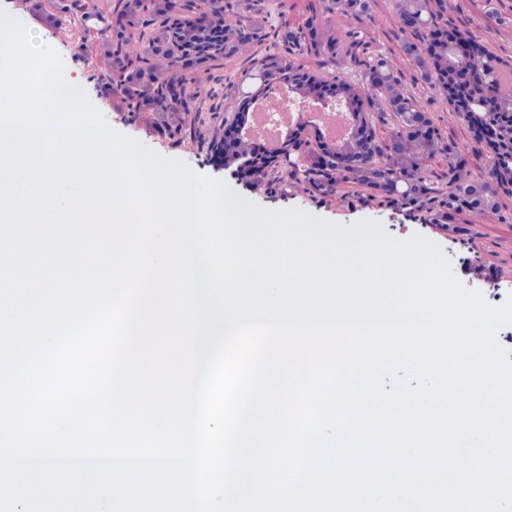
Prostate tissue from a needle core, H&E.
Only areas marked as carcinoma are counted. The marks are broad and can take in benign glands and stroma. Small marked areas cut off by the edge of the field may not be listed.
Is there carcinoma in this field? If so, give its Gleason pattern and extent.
Yes: prostatic adenocarcinoma, Gleason pattern 4.
Pattern 4 in about 65% of the tissue.
Cribriform pattern: absent.